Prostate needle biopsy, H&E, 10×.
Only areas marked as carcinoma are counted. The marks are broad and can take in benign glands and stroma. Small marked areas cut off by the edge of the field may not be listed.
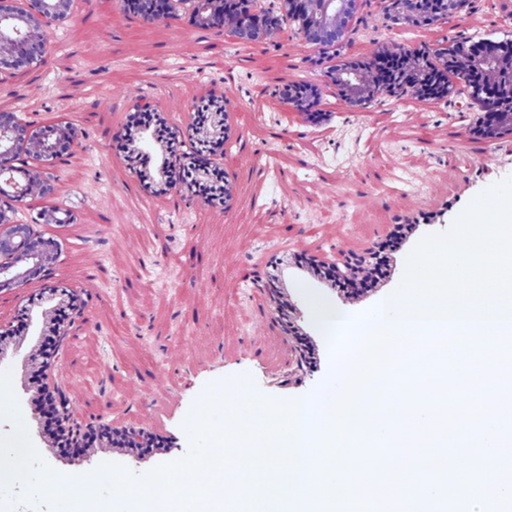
Adenocarcinoma, Gleason pattern 3 in about 35% of the tissue.